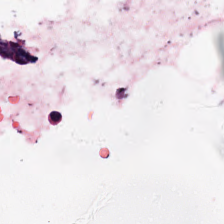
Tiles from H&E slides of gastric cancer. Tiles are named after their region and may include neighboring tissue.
Tissue class: mucin.